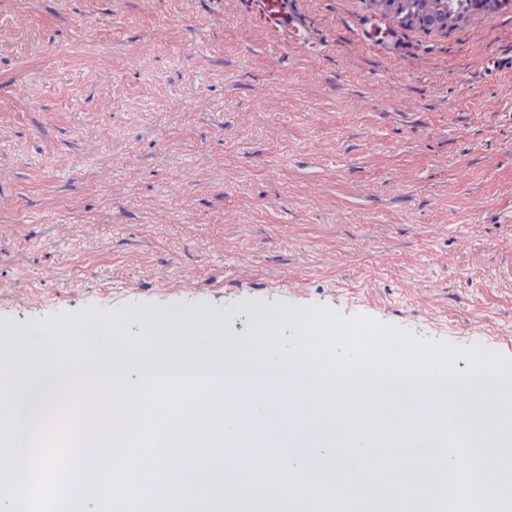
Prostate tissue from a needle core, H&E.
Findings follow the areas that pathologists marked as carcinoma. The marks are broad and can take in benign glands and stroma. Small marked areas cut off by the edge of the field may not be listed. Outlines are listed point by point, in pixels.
Diagnosis: adenocarcinoma of the prostate
Gleason pattern 4: under 5% of the tissue
Pattern 4:
(361, 0) (389, 23) (414, 34) (438, 32) (455, 10) (453, 0)